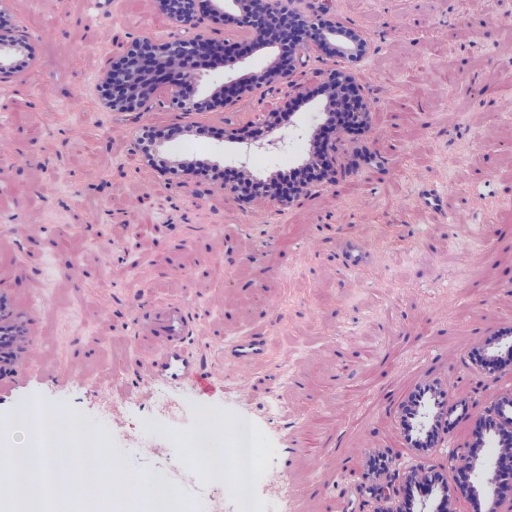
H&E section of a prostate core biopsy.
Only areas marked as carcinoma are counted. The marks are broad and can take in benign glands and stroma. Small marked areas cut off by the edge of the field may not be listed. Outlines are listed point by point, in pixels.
Benign prostatic tissue; no carcinoma.